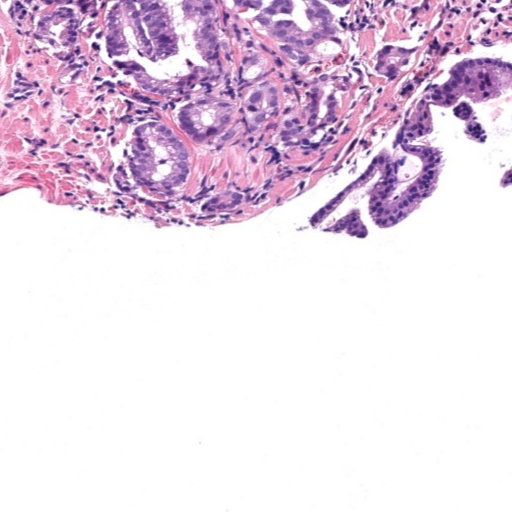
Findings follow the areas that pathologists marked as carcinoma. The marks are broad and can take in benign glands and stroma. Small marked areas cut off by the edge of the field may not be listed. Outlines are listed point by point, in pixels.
Prostate tissue from a needle core, H&E.
Adenocarcinoma, Gleason pattern 3 in about 25% of the tissue.
Pattern 3:
128,177 149,196 187,192 191,167 186,144 216,146 229,136 235,121 249,133 270,128 279,111 274,54 324,46 337,29 338,14 358,0 112,3 105,20 111,64 150,109 128,139